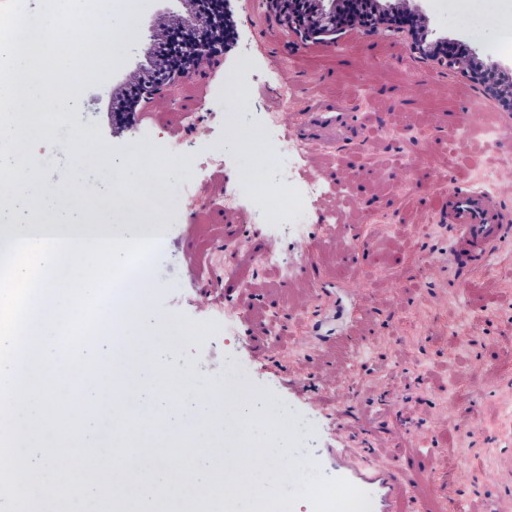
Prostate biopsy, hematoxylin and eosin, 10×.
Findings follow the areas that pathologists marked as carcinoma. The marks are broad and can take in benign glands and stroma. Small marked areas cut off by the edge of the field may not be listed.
No carcinoma. Benign prostate.